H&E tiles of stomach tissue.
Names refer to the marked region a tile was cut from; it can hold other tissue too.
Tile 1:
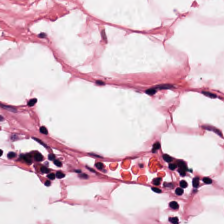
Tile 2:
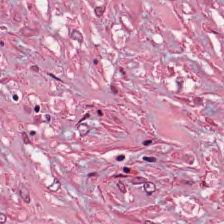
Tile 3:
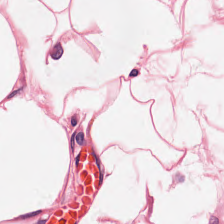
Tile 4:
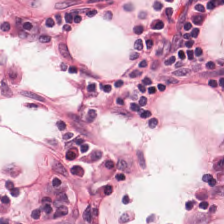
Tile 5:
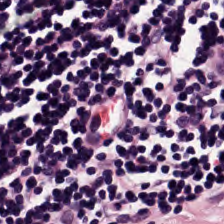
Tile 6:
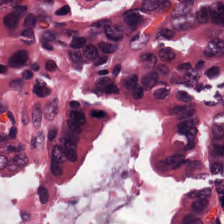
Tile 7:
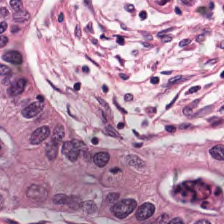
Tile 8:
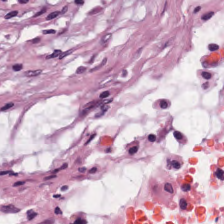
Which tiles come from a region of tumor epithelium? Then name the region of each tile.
Tiles 6 and 7.
Tile 1: adipose tissue.
Tile 2: stroma.
Tile 3: adipose tissue.
Tile 4: normal mucosa.
Tile 5: lymphocyte aggregate.
Tile 6: tumor epithelium.
Tile 7: tumor epithelium.
Tile 8: stroma.